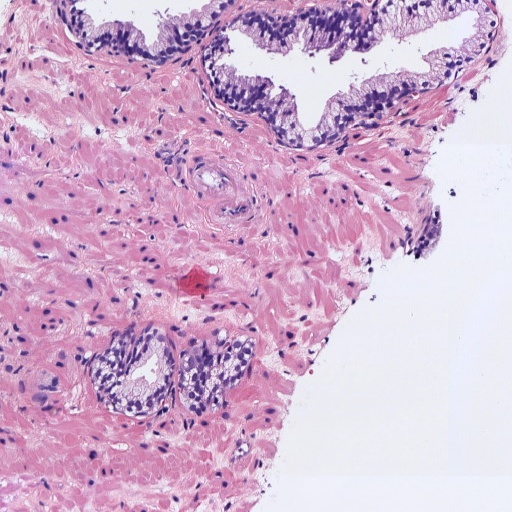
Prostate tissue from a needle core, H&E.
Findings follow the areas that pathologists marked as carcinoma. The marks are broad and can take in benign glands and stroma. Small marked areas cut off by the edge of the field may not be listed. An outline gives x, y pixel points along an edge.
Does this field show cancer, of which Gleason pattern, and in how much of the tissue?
No carcinoma. Benign prostate.